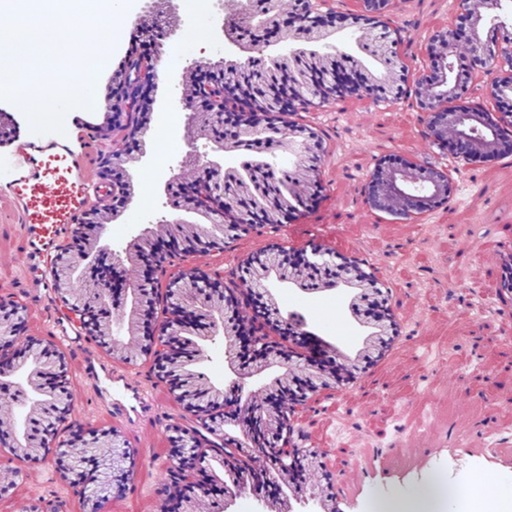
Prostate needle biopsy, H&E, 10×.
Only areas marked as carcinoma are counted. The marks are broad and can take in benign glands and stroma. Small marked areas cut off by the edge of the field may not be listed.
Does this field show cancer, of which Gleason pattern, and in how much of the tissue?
Yes: prostatic adenocarcinoma, Gleason pattern 3.
Pattern 3 in about 10% of the tissue.